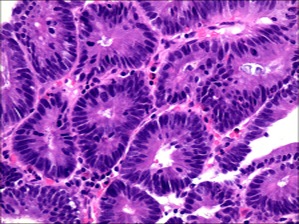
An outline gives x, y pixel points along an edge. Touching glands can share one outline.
H&E section of a colorectal biopsy at high power.
The findings are those of low-grade dysplasia (intraepithelial neoplasia).
Glands:
(64, 0) (0, 2) (0, 132) (32, 110) (33, 83) (17, 40) (42, 77) (58, 79) (73, 64) (75, 27)
(0, 162) (0, 223) (79, 223) (71, 213) (65, 191) (56, 186) (30, 186) (14, 168)
(59, 92) (42, 99) (38, 112) (13, 138) (15, 154) (52, 179) (67, 176) (75, 165) (70, 154) (68, 109)
(142, 73) (127, 76) (121, 84) (91, 86) (74, 108) (73, 125) (79, 130) (83, 164) (92, 171) (110, 170) (132, 131) (150, 113) (152, 103)
(130, 2) (125, 7) (102, 3) (83, 8) (79, 36) (84, 43) (74, 72) (76, 81) (100, 76) (114, 65) (136, 68) (148, 63) (155, 39)
(96, 212) (97, 223) (155, 223) (161, 216) (158, 203) (152, 197) (119, 180) (107, 188)
(204, 121) (186, 111) (165, 112) (157, 122) (146, 123) (137, 133) (120, 173) (132, 182) (143, 181) (158, 195) (170, 190) (179, 192) (199, 174) (209, 153) (204, 144)
(139, 0) (166, 34) (223, 21) (245, 26) (171, 53) (155, 91) (158, 106) (189, 97) (224, 132) (298, 73) (298, 0)
(187, 193) (182, 213) (188, 214) (188, 223) (228, 223) (237, 211) (235, 204) (228, 198) (231, 190) (216, 182) (202, 182)
(298, 81) (264, 106) (242, 140) (215, 157) (224, 173) (260, 169) (246, 201) (266, 215) (298, 212)